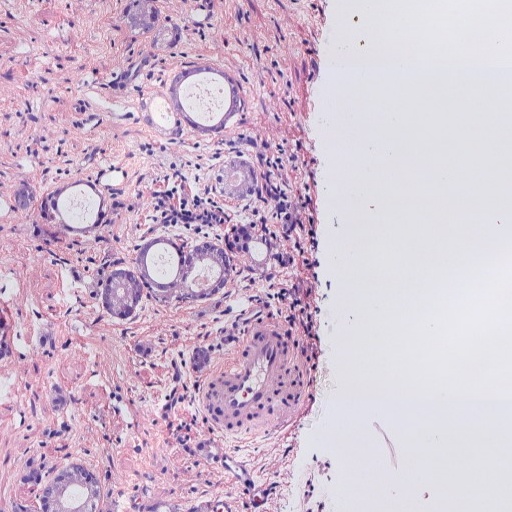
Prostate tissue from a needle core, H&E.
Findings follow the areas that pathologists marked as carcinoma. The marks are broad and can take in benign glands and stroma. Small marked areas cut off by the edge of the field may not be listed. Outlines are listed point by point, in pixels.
Adenocarcinoma of the prostate, Gleason pattern 3 in about 45% of the tissue.
Pattern 3:
(280, 488) (270, 488) (244, 463) (242, 455) (222, 439) (229, 432) (227, 428) (215, 430) (214, 442) (215, 455) (228, 478) (227, 491) (203, 507) (179, 508) (148, 488) (105, 489) (98, 462) (61, 459) (52, 468) (43, 468) (33, 460) (19, 461) (0, 488) (0, 511) (274, 511) (280, 503)
(122, 0) (121, 60) (92, 82) (89, 95) (127, 136) (160, 145) (170, 178) (159, 191) (136, 189) (124, 163) (101, 162) (40, 192) (34, 175) (9, 179) (8, 197) (21, 219) (13, 226) (0, 223) (0, 376) (27, 364) (57, 363) (45, 410) (59, 423) (91, 420) (95, 411) (89, 405) (61, 399) (57, 392) (63, 358) (85, 340) (141, 323) (149, 314) (188, 315) (188, 359) (167, 359) (133, 343) (121, 352) (155, 362) (169, 392) (161, 405) (161, 434) (182, 463) (194, 466) (206, 457) (206, 442) (190, 419) (200, 375) (266, 310) (250, 304) (220, 321) (204, 316) (228, 301) (245, 276) (276, 271) (283, 251) (269, 228) (224, 227) (225, 216) (256, 207) (264, 192) (263, 160) (245, 144) (240, 72) (218, 56) (174, 59) (189, 37) (185, 17) (169, 1)